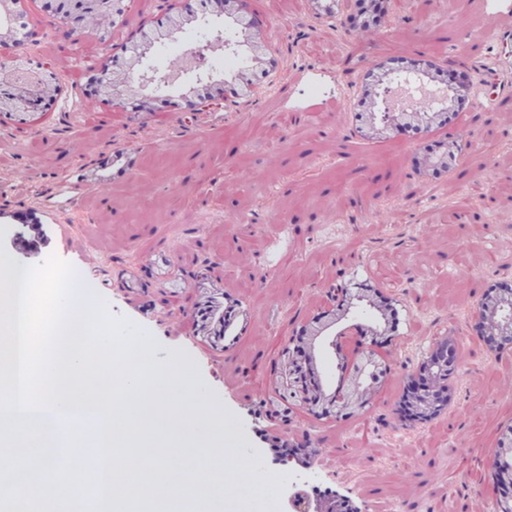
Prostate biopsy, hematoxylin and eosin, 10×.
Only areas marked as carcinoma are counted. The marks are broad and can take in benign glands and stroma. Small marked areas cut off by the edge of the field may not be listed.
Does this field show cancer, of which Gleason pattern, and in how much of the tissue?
Yes: adenocarcinoma of the prostate, Gleason pattern 3.
Pattern 3 in about 35% of the tissue.